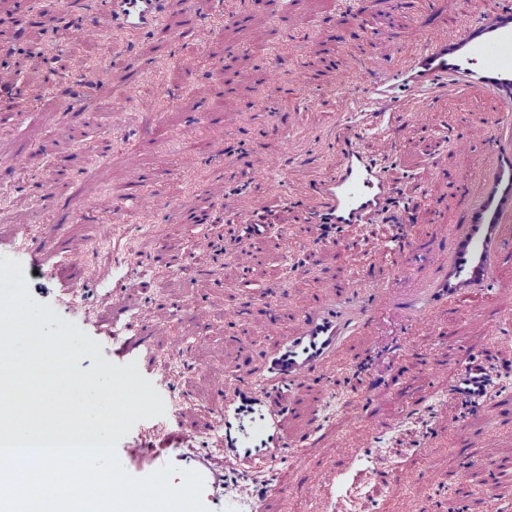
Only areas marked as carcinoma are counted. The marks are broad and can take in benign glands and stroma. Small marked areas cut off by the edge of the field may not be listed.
Prostate tissue from a needle core, H&E.
Benign prostatic tissue; no carcinoma.